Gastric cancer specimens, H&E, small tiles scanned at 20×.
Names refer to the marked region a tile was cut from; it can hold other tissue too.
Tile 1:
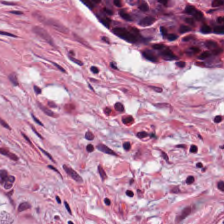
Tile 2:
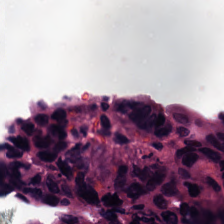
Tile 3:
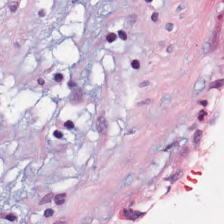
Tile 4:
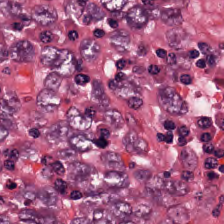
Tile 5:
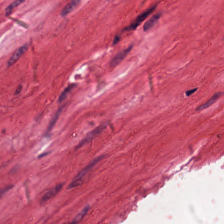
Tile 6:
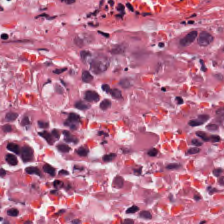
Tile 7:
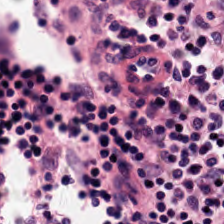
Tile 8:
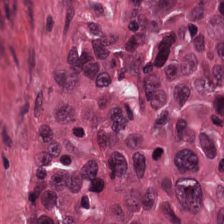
Tile 1: stroma.
Tile 2: tumor epithelium.
Tile 3: mucin.
Tile 4: tumor epithelium.
Tile 5: smooth muscle.
Tile 6: debris.
Tile 7: lymphocyte aggregate.
Tile 8: tumor epithelium.